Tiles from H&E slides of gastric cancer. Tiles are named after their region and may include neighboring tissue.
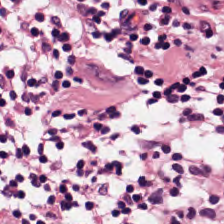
Tissue class: lymphocyte aggregate.
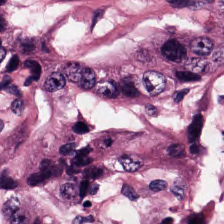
Tissue class: tumor epithelium.
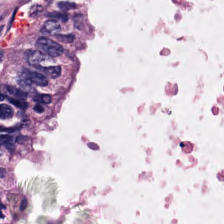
Tissue class: mucus.
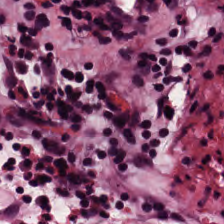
Tissue class: lymphocyte aggregate.
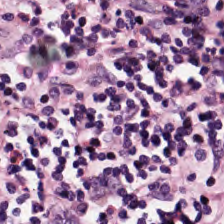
Tissue class: lymphocyte aggregate.
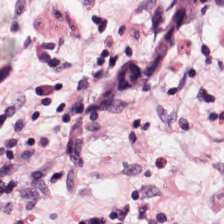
Tissue class: stroma.